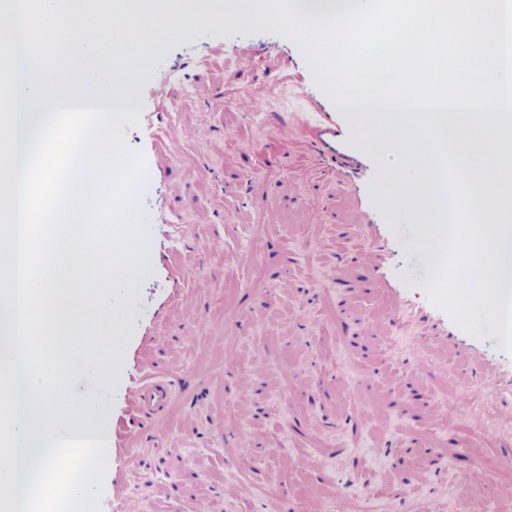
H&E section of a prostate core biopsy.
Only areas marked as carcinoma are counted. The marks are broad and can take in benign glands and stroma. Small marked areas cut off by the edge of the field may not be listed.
No carcinoma. Benign prostate.